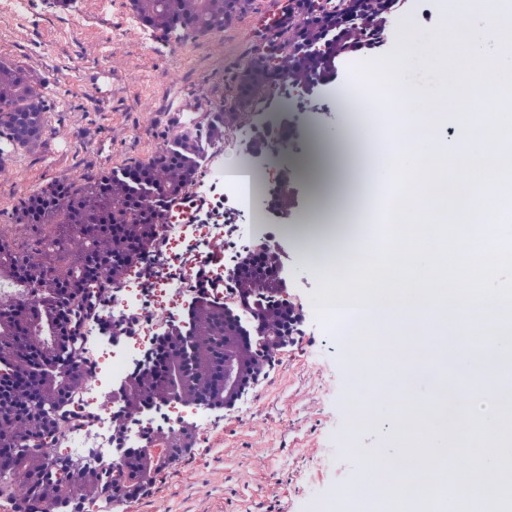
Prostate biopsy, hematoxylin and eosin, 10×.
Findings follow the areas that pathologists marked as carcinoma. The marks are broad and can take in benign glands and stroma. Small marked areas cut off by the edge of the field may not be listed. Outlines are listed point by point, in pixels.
Prostatic adenocarcinoma, Gleason pattern 4 in about 40% of the tissue.
Cribriform glands are present.
Pattern 4:
156,151 94,165 0,210 1,505 111,511 138,502 215,444 299,337 292,285 269,252 248,255 238,264 237,296 259,333 246,337 231,314 200,302 188,332 171,326 148,374 119,393 129,416 217,409 207,428 194,425 178,435 126,430 131,441 94,465 56,444 53,414 86,371 65,346 89,303 138,262 190,189 196,165
0,54 0,172 31,155 43,110 42,91 30,70
132,20 161,49 193,54 217,45 271,0 131,0